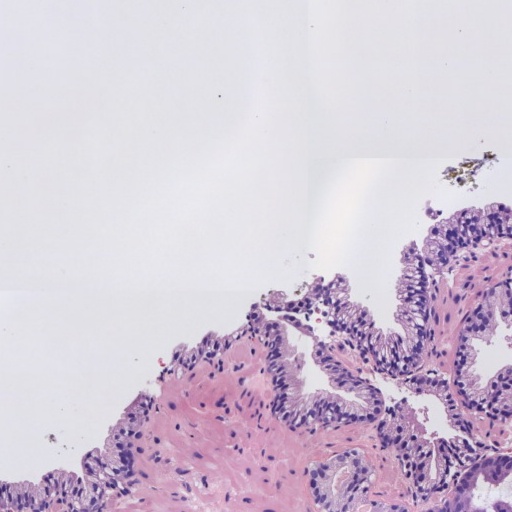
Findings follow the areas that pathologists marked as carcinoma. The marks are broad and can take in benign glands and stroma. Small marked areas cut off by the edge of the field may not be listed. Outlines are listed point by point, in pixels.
Prostate biopsy, hematoxylin and eosin, 10×.
Adenocarcinoma of the prostate, Gleason pattern 3 in about 10% of the tissue.
Pattern 3:
511,444 495,445 454,470 423,502 391,506 373,501 358,463 348,455 319,450 293,467 288,499 297,511 511,511